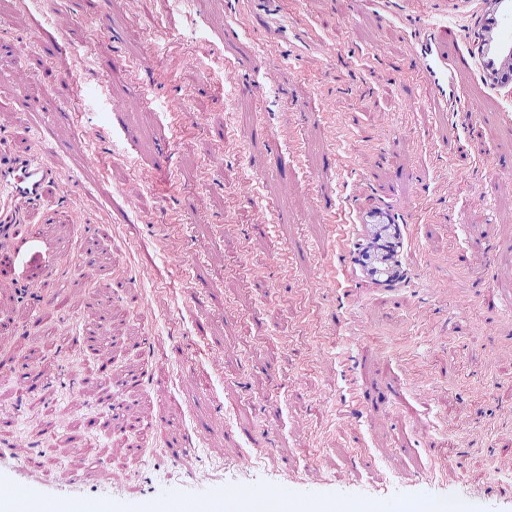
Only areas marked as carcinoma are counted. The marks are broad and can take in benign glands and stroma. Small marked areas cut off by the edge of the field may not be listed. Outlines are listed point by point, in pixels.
Prostate tissue from a needle core, H&E.
No carcinoma. Benign prostate.